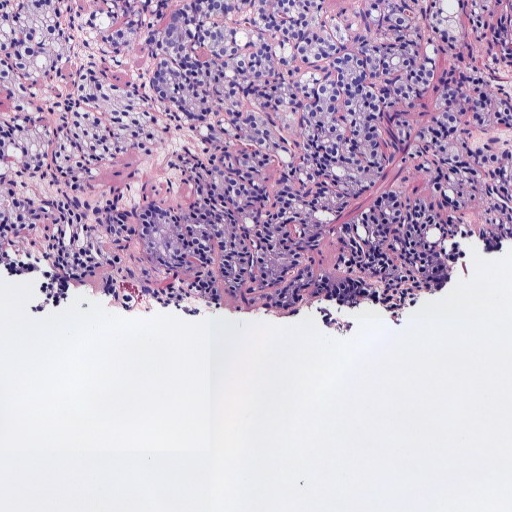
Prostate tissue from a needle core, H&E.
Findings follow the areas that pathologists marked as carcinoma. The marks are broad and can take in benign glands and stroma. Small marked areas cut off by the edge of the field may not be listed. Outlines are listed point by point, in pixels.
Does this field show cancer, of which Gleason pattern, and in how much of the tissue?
Yes: adenocarcinoma of the prostate, Gleason pattern 4.
Pattern 4 in nearly all of the tissue.
Cribriform pattern: absent.
Pattern 4:
0,0 0,274 326,308 411,289 443,238 511,215 511,0